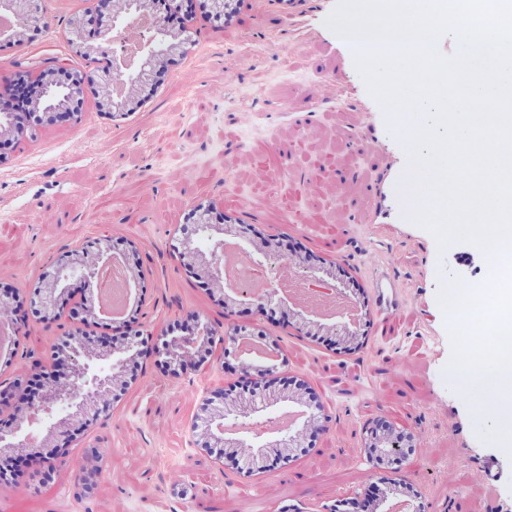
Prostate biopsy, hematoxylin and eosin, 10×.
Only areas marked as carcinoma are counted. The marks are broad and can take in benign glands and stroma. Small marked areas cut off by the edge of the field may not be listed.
Prostatic adenocarcinoma, Gleason pattern 3 in about 45% of the tissue.